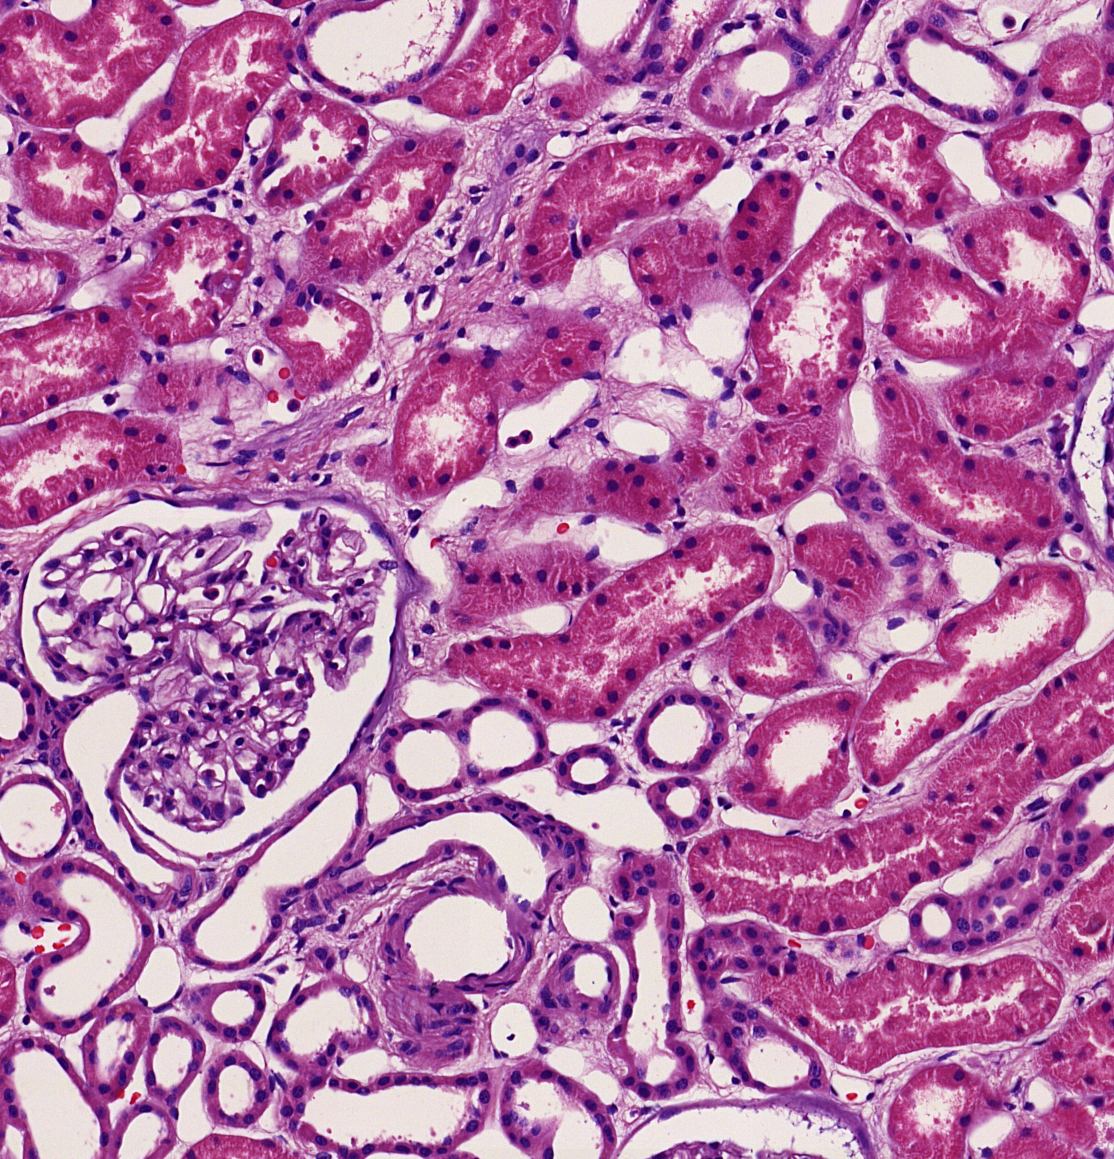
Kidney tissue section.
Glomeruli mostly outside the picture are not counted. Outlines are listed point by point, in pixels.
One normal glomerulus.
Normal:
- 395,512 168,477 54,506 5,613 101,827 205,879 310,823 384,734 421,626